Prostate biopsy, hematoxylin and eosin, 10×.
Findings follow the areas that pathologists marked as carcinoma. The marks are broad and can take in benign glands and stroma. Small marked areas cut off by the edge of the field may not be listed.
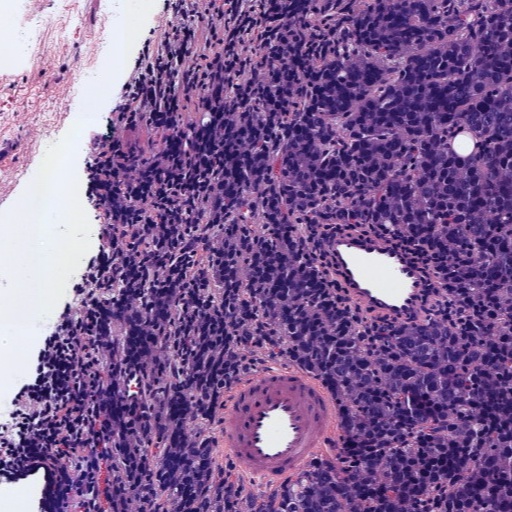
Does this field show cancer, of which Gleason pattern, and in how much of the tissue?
Yes: adenocarcinoma, Gleason pattern 5.
Pattern 5 in about 60% of the tissue.